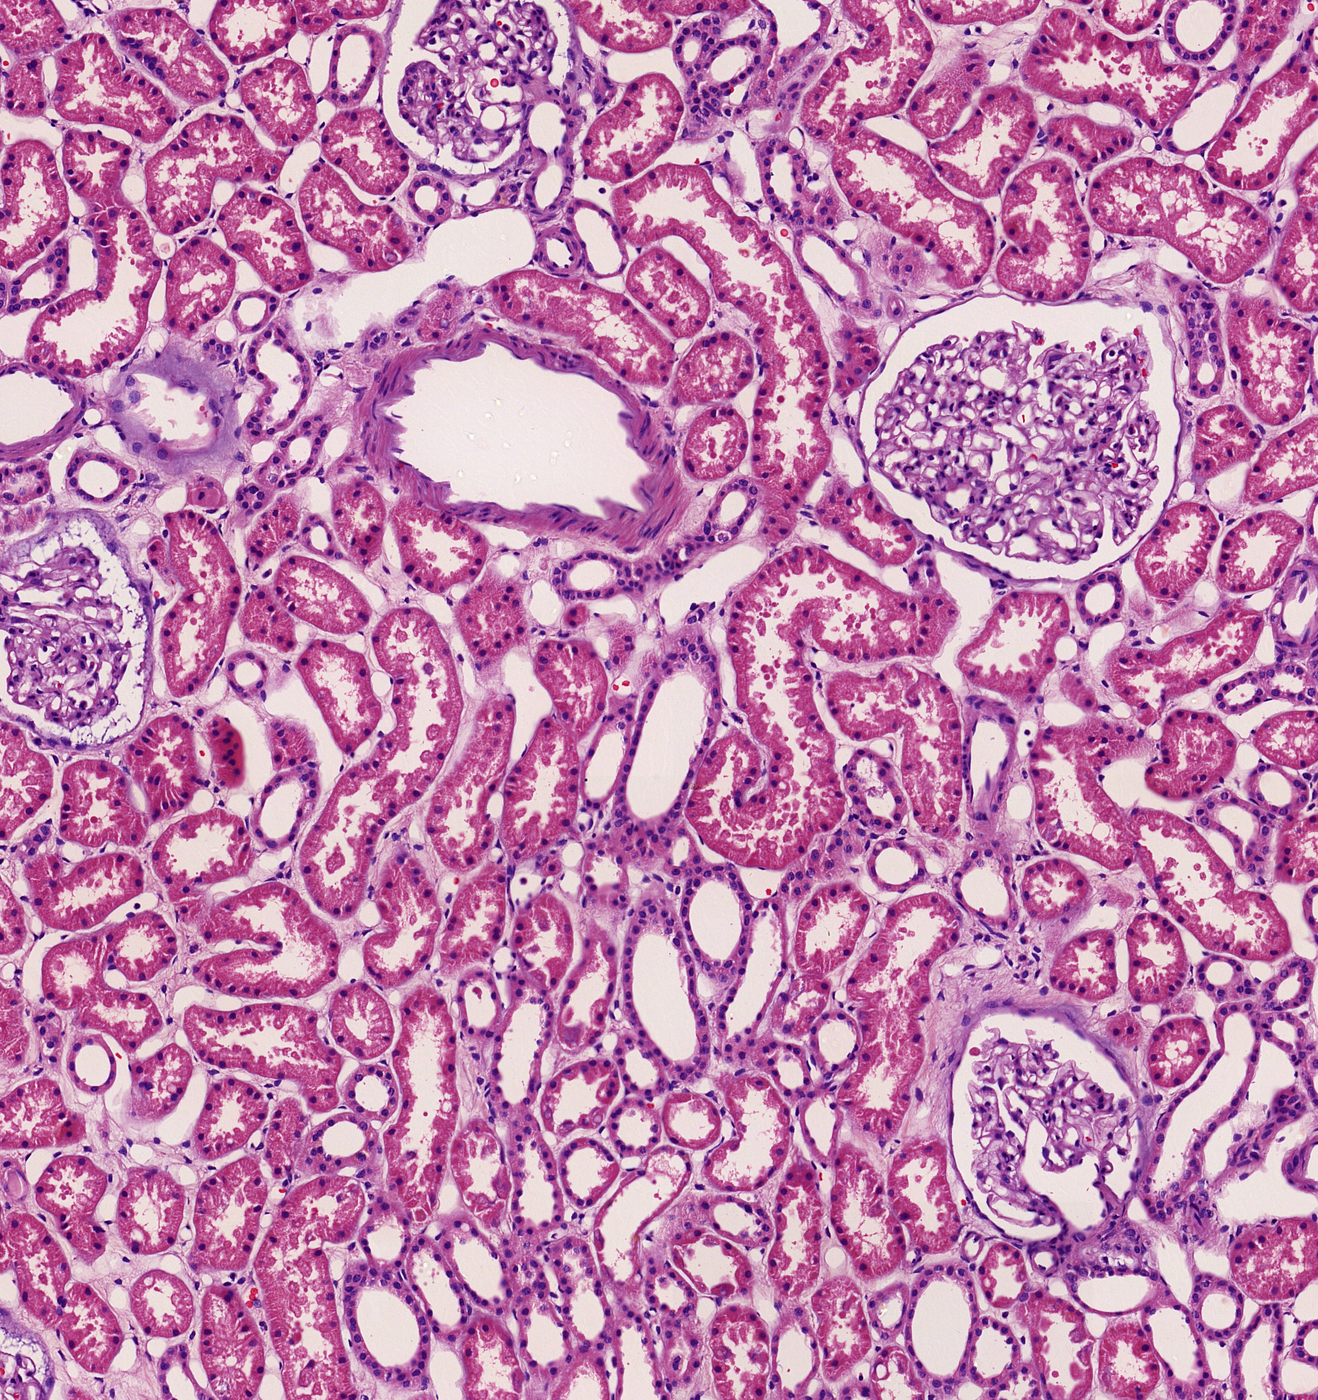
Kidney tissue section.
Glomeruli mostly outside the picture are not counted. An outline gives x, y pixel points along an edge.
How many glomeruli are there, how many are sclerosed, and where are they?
4 glomeruli, none sclerotic.
Non-sclerosed:
- (70, 514) (35, 532) (0, 568) (0, 711) (64, 747) (97, 747) (126, 731) (147, 701) (160, 630) (126, 538) (106, 514) (cut by the edge)
- (395, 0) (377, 49) (375, 93) (382, 131) (398, 160) (433, 183) (464, 189) (504, 176) (534, 149) (574, 90) (586, 53) (570, 3) (cut by the edge)
- (1170, 284) (1058, 264) (940, 283) (858, 367) (877, 488) (933, 587) (1049, 593) (1158, 556) (1190, 445)
- (1053, 997) (982, 1004) (944, 1062) (940, 1134) (955, 1198) (1015, 1239) (1085, 1235) (1139, 1167) (1140, 1095) (1114, 1034)